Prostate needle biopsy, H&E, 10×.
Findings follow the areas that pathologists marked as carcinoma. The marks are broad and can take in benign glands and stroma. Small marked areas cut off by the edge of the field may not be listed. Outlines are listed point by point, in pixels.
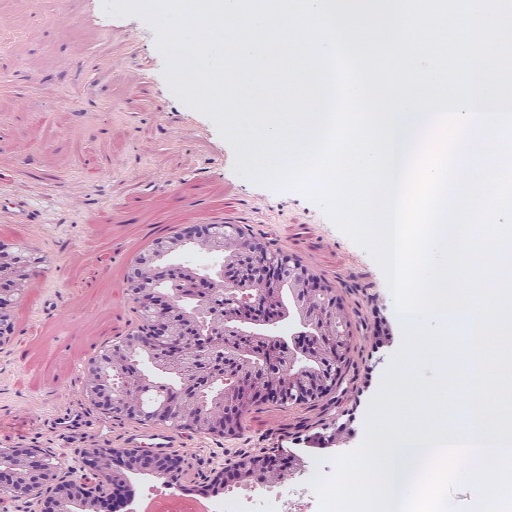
Adenocarcinoma, Gleason pattern 4 in about 35% of the tissue.
There is a cribriform component.
Pattern 4:
(42, 243) (28, 241) (0, 244) (0, 350) (16, 351) (16, 347) (9, 344) (13, 310) (21, 306) (37, 287) (56, 275) (53, 252)
(353, 313) (337, 282) (252, 219) (193, 218) (132, 252) (127, 321) (74, 371) (94, 406) (129, 425) (171, 422) (205, 441) (238, 438) (253, 408) (311, 404) (347, 375)